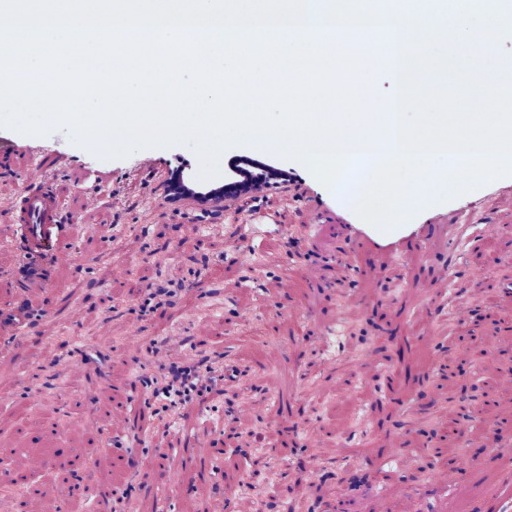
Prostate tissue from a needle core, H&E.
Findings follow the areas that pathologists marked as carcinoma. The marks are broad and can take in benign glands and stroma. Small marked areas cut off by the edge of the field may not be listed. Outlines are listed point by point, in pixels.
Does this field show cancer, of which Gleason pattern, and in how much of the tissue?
Benign prostatic tissue; no carcinoma.